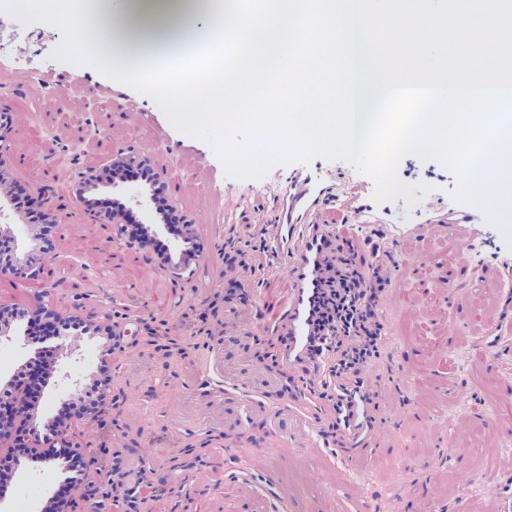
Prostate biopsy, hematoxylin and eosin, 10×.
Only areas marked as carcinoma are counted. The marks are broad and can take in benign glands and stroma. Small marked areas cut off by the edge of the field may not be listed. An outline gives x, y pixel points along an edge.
Benign prostatic tissue; no carcinoma.